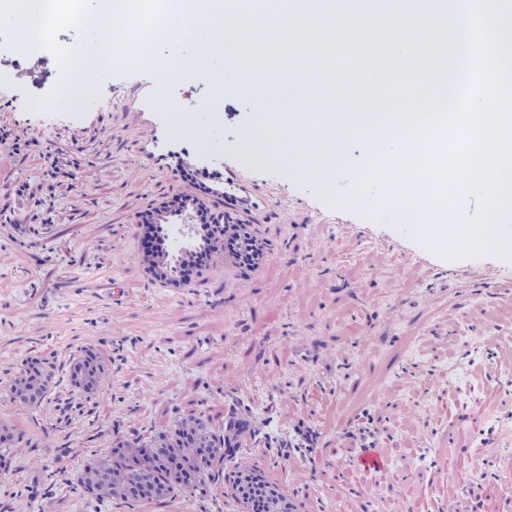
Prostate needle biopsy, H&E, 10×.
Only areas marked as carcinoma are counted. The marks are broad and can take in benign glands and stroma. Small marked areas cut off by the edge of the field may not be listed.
Adenocarcinoma of the prostate, Gleason pattern 3 in about 15% of the tissue.